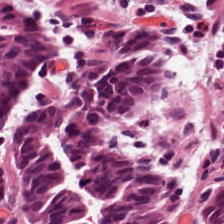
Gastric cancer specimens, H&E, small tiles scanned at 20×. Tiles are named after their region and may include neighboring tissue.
Tumor epithelium.